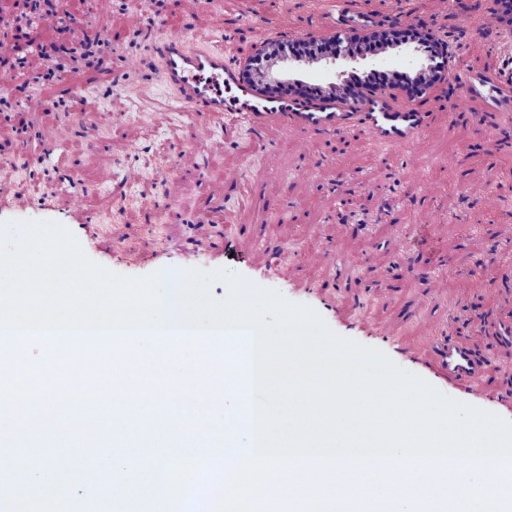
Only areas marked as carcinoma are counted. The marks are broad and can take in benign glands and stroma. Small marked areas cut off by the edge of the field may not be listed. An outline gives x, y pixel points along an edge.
H&E section of a prostate core biopsy.
Benign prostatic tissue; no carcinoma.